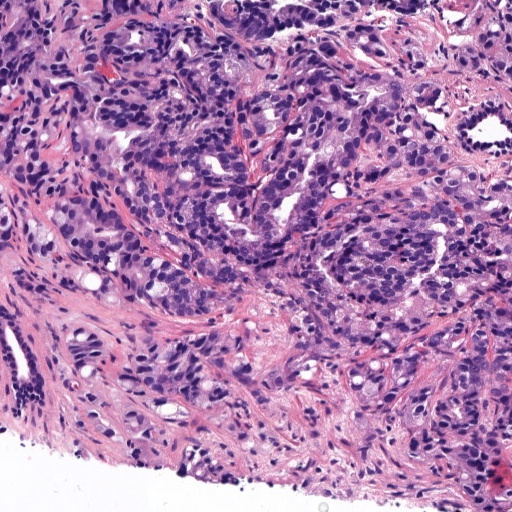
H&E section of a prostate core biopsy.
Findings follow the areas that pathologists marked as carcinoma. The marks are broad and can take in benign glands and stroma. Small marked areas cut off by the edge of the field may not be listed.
Adenocarcinoma of the prostate, Gleason pattern 4 in about 20% of the tissue.